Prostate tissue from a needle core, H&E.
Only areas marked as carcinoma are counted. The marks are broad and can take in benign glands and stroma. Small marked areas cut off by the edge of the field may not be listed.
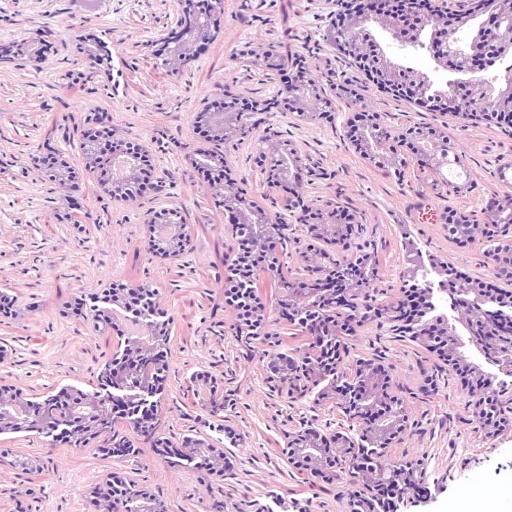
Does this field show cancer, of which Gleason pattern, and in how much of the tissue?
Yes: adenocarcinoma of the prostate, Gleason patterns 4 and 3.
Pattern 4 in about 70% and pattern 3 in under 5% of the tissue.